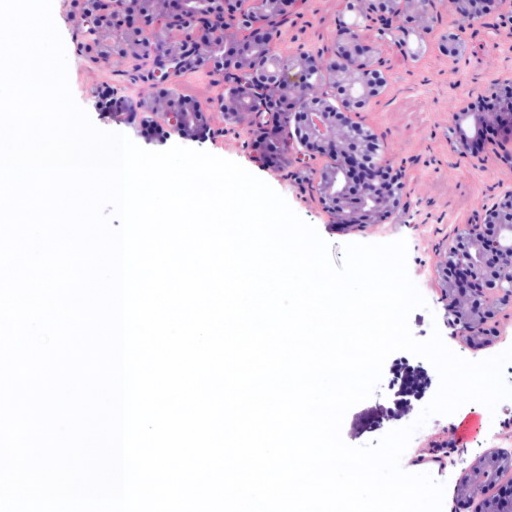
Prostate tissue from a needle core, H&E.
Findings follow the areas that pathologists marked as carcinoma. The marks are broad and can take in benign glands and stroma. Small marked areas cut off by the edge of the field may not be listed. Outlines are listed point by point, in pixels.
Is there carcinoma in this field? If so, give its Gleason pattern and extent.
Yes: adenocarcinoma, Gleason pattern 4.
Pattern 4 in about 65% of the tissue.
Cribriform pattern: absent.
Pattern 4:
79,0 86,61 214,113 268,152 323,218 360,233 388,233 407,211 390,142 368,113 400,57 479,66 511,53 511,0
511,72 446,129 456,159 494,160 508,173 500,195 445,239 434,257 440,289 455,310 466,339 476,348 500,338 511,312